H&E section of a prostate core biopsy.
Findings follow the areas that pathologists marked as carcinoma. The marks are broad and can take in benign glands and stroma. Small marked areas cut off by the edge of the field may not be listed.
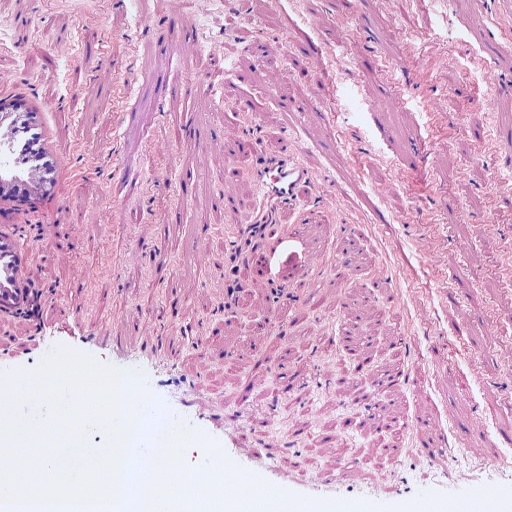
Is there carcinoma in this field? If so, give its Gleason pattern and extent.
Benign prostatic tissue; no carcinoma.